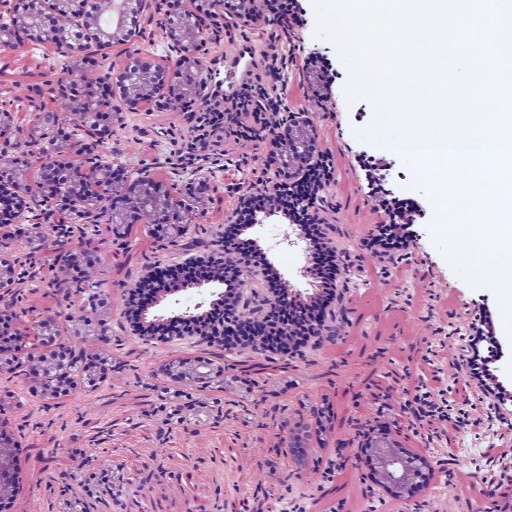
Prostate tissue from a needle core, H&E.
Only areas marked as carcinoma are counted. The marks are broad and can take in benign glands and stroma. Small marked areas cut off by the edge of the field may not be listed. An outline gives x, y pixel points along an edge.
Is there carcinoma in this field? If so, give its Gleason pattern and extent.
Yes: adenocarcinoma of the prostate, Gleason pattern 4.
Pattern 4 in under 5% of the tissue.
No cribriform glands.
Pattern 4:
(0, 66) (125, 51) (150, 27) (155, 0) (0, 0)